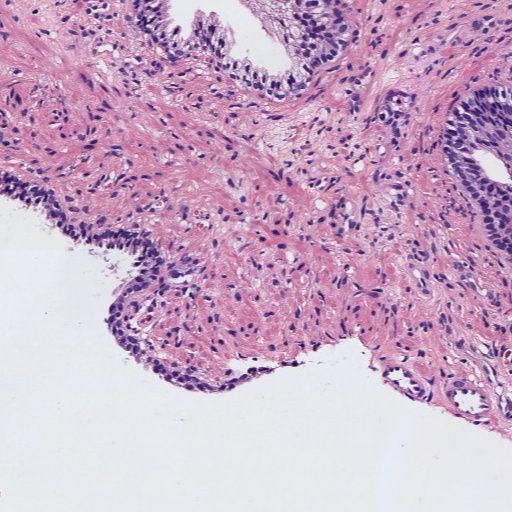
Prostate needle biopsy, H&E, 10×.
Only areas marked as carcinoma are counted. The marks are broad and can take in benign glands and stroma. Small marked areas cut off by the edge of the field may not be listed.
No carcinoma. Benign prostate.